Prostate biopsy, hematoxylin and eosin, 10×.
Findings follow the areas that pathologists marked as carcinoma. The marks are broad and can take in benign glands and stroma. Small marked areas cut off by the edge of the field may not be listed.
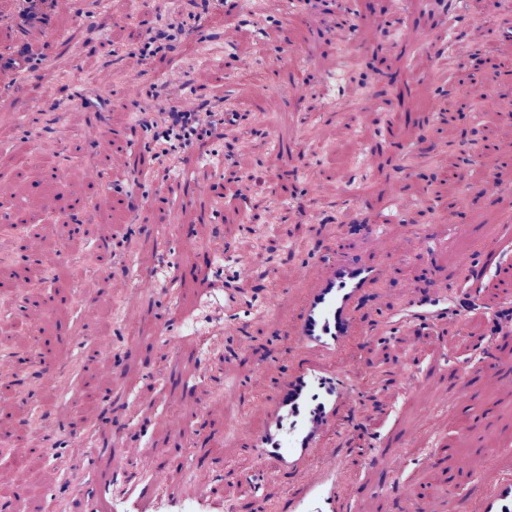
Benign prostatic tissue; no carcinoma.